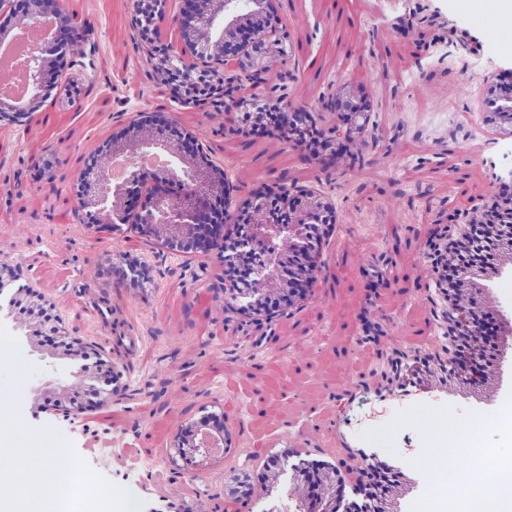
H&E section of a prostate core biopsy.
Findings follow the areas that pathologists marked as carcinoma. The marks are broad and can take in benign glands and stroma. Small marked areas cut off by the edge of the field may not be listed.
Prostatic adenocarcinoma, Gleason pattern 3 in about 30% of the tissue.